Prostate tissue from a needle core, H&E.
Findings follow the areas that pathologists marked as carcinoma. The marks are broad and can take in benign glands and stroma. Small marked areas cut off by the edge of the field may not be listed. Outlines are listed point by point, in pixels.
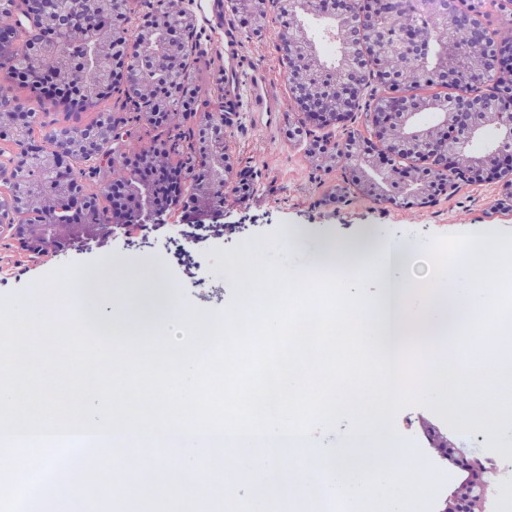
Diagnosis: adenocarcinoma
Gleason pattern 4: about 90% of the tissue
Pattern 4:
0,0 0,278 178,209 511,193 511,0